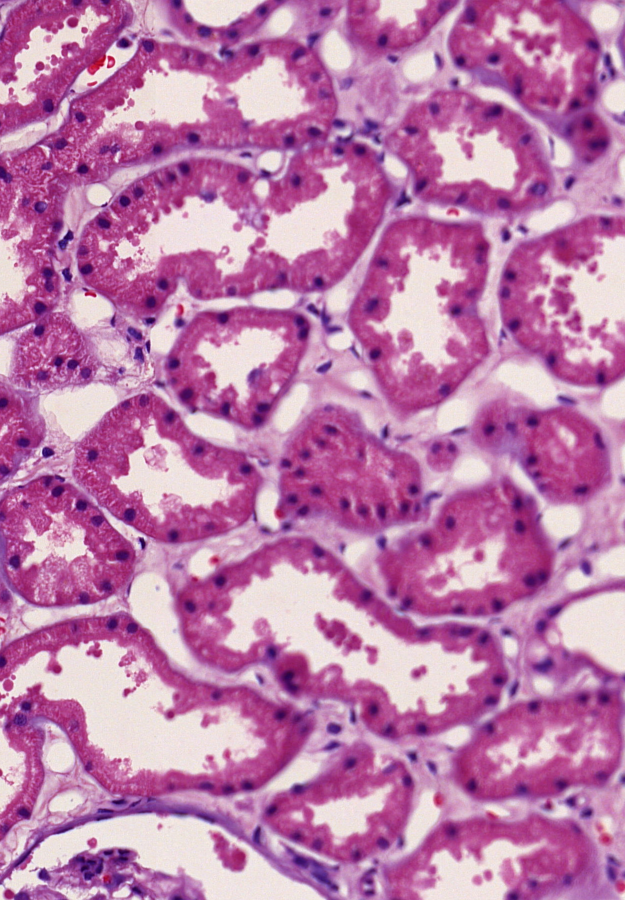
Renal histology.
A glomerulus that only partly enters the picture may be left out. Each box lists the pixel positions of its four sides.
No whole glomerulus in this field.